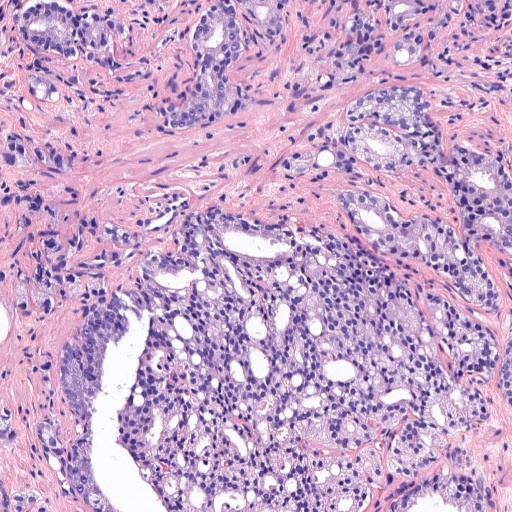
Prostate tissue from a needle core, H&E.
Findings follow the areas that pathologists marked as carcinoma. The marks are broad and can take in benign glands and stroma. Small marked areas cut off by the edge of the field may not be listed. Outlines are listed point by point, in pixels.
Prostatic adenocarcinoma, Gleason pattern 4 in about 50% of the tissue.
Cribriform glands are present.
Pattern 4:
511,166 443,146 421,87 396,83 343,105 341,146 367,174 413,165 439,176 456,231 405,219 362,184 332,197 364,246 290,215 206,203 177,217 50,358 54,395 77,426 65,465 75,506 122,511 97,477 95,414 109,348 133,323 144,335 112,442 159,511 357,511 373,487 425,475 454,438 473,435 460,379 493,375 511,414; excluding 382,259 385,258 395,262 425,266 428,269 436,272 448,287 448,296 446,298 441,298 426,292 422,295 422,300 427,310 425,311 413,298 410,298 399,291 397,280 389,272 387,265
291,0 213,0 185,37 196,59 192,79 175,104 161,102 154,111 164,135 195,135 238,122 247,110 247,95 237,84 236,71 242,64 257,61 263,41 276,41 282,34 284,10